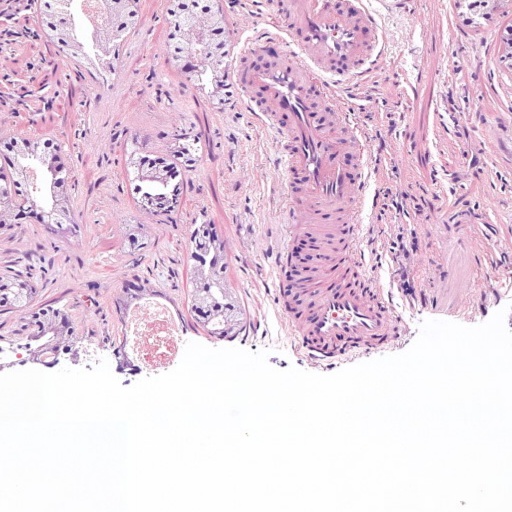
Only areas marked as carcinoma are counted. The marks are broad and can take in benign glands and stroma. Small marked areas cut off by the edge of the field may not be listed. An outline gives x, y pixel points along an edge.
H&E section of a prostate core biopsy.
Prostatic adenocarcinoma, Gleason pattern 3 in about 40% of the tissue.
Pattern 3:
(34, 0) (34, 103) (0, 123) (0, 273) (145, 273) (191, 335) (236, 339) (257, 309) (208, 175) (233, 0)
(361, 0) (414, 26) (468, 83) (490, 88) (480, 148) (495, 183) (511, 192) (511, 0)